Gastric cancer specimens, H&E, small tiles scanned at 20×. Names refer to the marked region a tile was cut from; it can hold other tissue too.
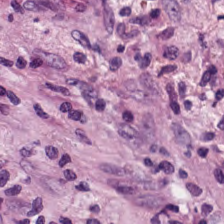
Tissue class: stroma.
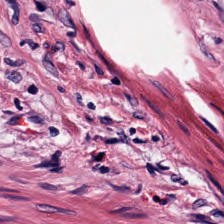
Tissue class: muscle.
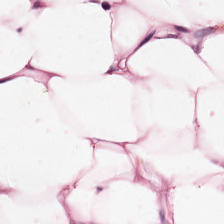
Tissue class: adipose tissue.
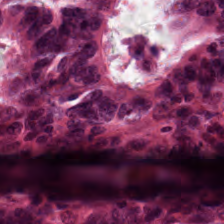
Tissue class: tumor epithelium.